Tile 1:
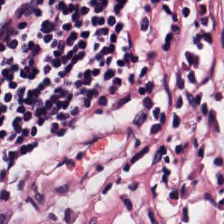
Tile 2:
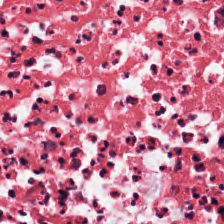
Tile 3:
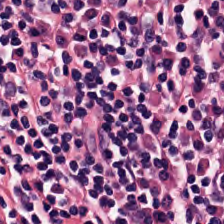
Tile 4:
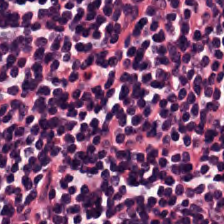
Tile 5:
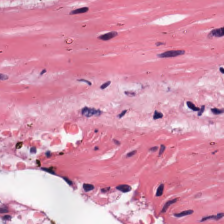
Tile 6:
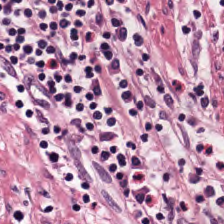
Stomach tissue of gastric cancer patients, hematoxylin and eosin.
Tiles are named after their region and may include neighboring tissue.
Tile 1: lymphocyte aggregate.
Tile 2: debris.
Tile 3: lymphocyte aggregate.
Tile 4: lymphocyte aggregate.
Tile 5: smooth muscle.
Tile 6: lymphocyte aggregate.